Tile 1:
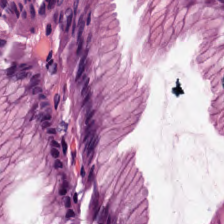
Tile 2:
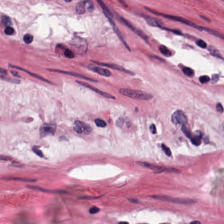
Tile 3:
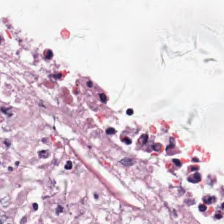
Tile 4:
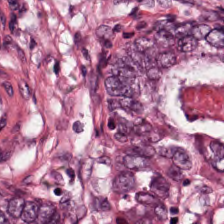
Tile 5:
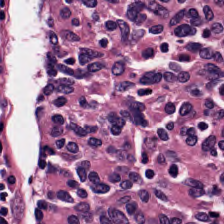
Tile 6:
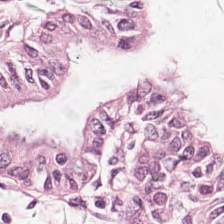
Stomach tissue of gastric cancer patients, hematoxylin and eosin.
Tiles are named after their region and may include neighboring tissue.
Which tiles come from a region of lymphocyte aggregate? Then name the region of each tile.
None of them.
Tile 1: normal mucosa.
Tile 2: muscle.
Tile 3: debris.
Tile 4: tumor epithelium.
Tile 5: tumor epithelium.
Tile 6: tumor epithelium.